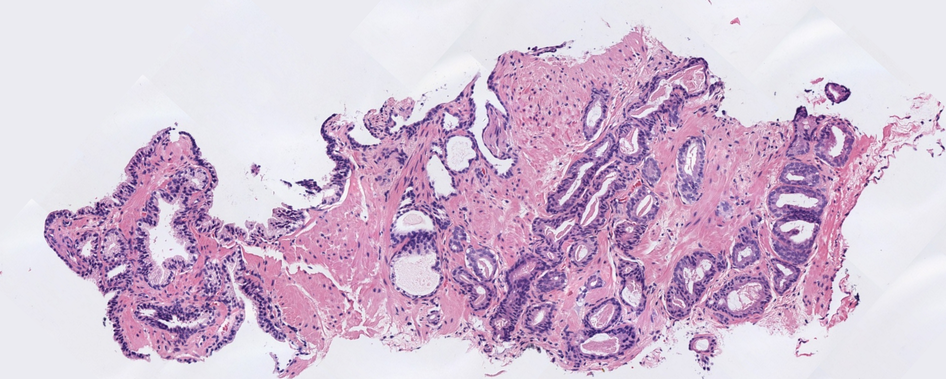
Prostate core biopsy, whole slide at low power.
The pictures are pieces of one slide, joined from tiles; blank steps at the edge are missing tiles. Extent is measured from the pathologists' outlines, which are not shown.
Prostatic adenocarcinoma. The tumor in these pieces is Gleason pattern 3 and involves about 25% of the tissue.
The biopsy was reported as Gleason score 3+4=7, grade group 2.